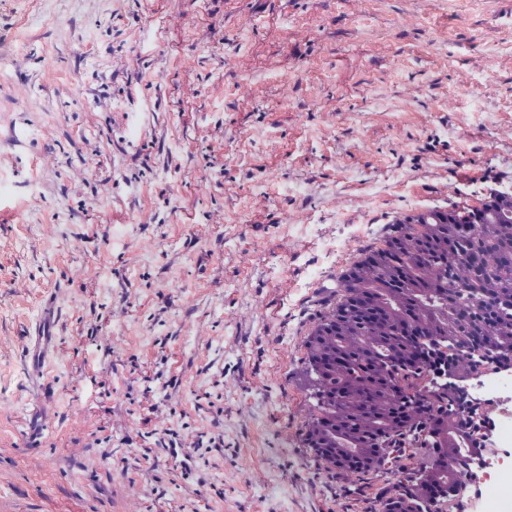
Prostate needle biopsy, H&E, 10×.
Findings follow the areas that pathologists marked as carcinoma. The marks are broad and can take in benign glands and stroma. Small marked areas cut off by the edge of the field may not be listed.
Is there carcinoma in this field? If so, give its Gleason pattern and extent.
Yes: adenocarcinoma, Gleason pattern 4.
Pattern 4 in about 20% of the tissue.